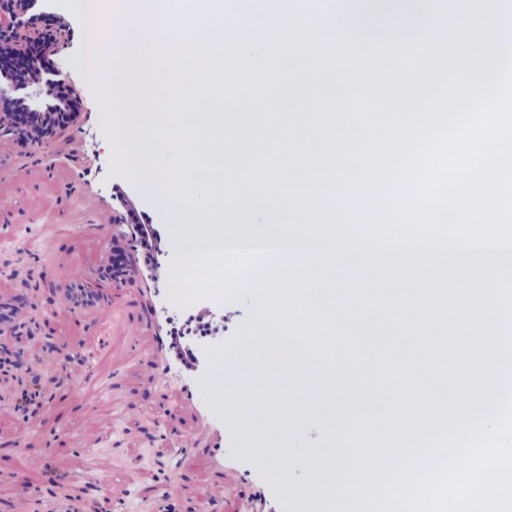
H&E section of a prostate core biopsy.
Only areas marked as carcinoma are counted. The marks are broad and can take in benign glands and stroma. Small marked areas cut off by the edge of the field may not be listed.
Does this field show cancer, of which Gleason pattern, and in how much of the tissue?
No carcinoma. Benign prostate.